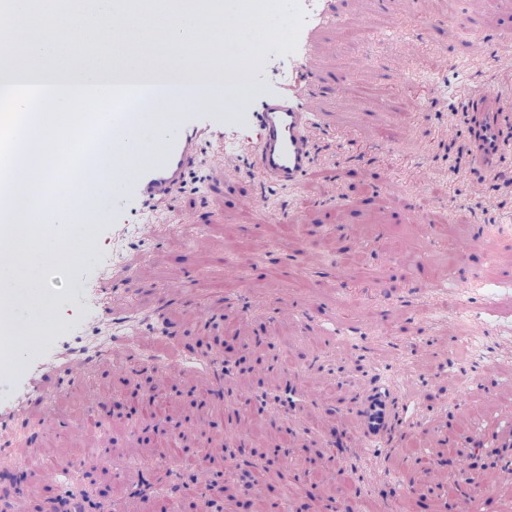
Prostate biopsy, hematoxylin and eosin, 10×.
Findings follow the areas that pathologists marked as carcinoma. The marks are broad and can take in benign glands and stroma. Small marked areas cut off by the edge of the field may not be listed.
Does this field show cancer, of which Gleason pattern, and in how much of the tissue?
No carcinoma. Benign prostate.